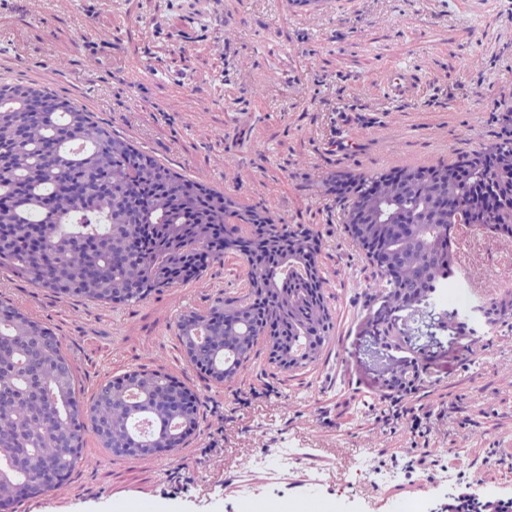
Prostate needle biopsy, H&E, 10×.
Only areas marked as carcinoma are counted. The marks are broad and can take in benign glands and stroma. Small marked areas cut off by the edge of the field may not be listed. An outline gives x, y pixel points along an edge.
Diagnosis: prostatic adenocarcinoma
Gleason pattern 4: about 55% of the tissue
Cribriform glands are present.
Pattern 4:
(0, 75) (0, 511) (60, 493) (91, 449) (117, 467) (175, 456) (258, 362) (289, 384) (328, 364) (360, 406) (414, 408) (510, 343) (511, 128) (390, 166) (336, 160) (316, 193) (278, 200) (52, 77)